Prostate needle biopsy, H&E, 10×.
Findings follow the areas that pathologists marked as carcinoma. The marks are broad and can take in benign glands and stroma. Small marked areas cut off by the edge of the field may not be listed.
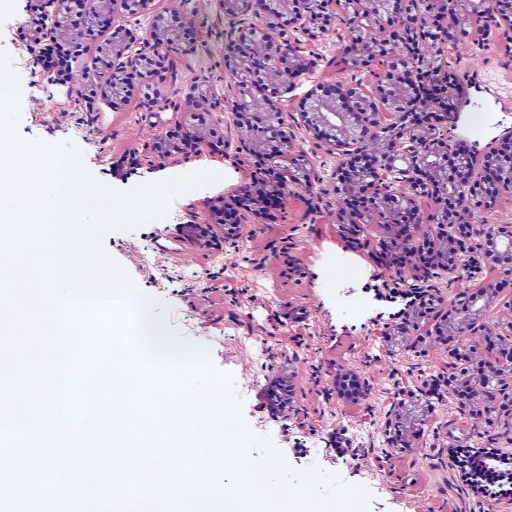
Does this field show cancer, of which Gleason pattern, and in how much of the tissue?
Yes: prostatic adenocarcinoma, Gleason pattern 4.
Pattern 4 in under 5% of the tissue.
Cribriform pattern: absent.